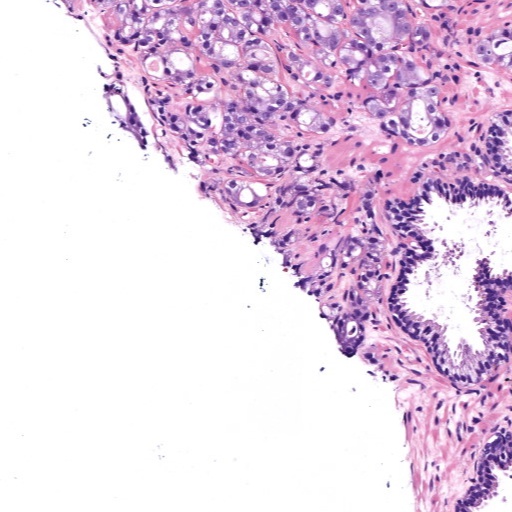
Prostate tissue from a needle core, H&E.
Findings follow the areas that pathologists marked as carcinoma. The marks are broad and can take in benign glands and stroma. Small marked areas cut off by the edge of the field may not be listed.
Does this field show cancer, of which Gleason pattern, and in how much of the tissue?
Yes: adenocarcinoma, Gleason pattern 4.
Pattern 4 in about 45% of the tissue.
No cribriform glands.